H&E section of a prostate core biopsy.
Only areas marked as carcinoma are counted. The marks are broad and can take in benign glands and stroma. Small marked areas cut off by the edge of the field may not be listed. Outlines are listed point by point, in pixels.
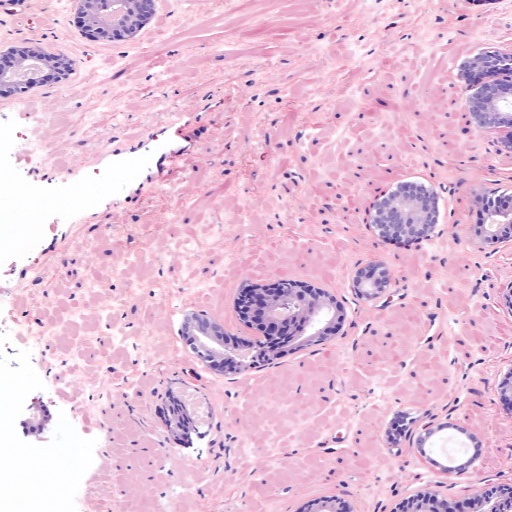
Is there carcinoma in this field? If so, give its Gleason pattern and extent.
Yes: adenocarcinoma, Gleason pattern 3.
Pattern 3 in about 5% of the tissue.
Pattern 3:
156,0 80,0 64,32 55,40 42,45 3,49 0,52 0,100 43,90 73,78 107,45 151,23
387,511 511,511 511,484 488,468 483,444 474,432 454,421 430,421 413,438 410,452 446,477 453,496 445,502 416,491